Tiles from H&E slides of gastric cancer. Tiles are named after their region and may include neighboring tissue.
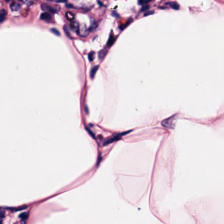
Tissue type: adipose tissue.
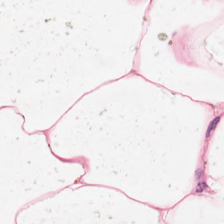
Tissue type: adipose tissue.
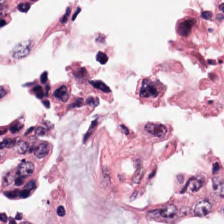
Tissue type: debris.
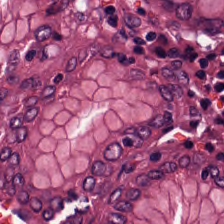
Tissue type: normal gastric mucosa.